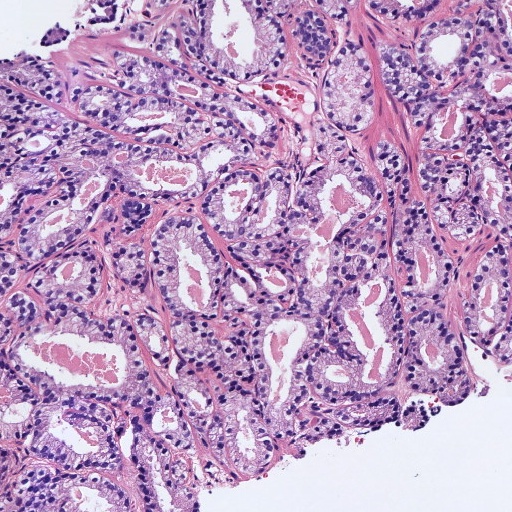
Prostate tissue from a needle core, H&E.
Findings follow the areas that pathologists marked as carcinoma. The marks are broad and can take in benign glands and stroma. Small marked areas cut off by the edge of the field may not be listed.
Adenocarcinoma of the prostate, Gleason pattern 3 in nearly all of the tissue.